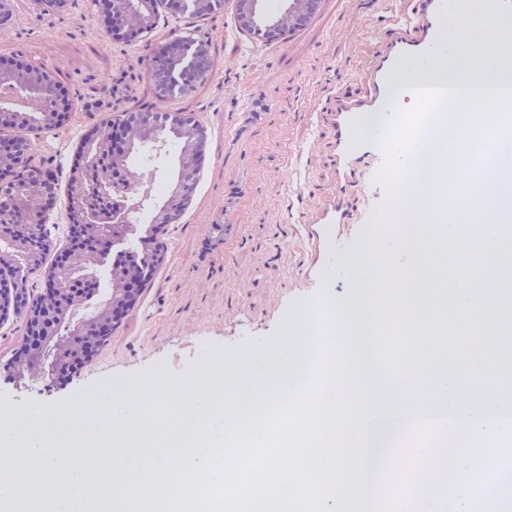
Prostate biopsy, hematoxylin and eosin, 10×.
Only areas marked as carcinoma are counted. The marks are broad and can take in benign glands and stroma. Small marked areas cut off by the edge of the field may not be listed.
Diagnosis: adenocarcinoma
Gleason pattern 3: about 65% of the tissue